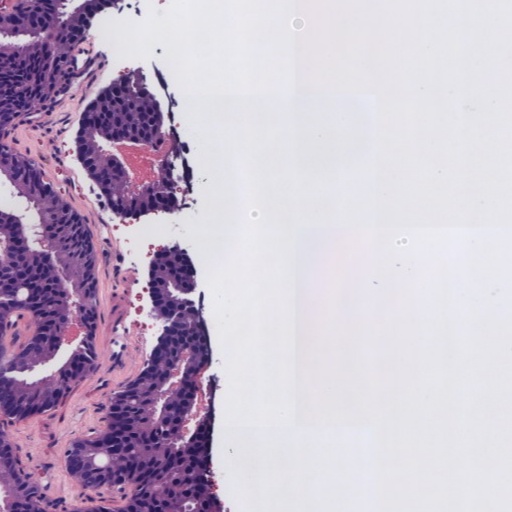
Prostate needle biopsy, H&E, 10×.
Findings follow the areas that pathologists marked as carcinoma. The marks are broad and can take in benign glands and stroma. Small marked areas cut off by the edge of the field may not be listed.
Prostatic adenocarcinoma, Gleason pattern 4 in about 70% of the tissue.
Cribriform glands are present.